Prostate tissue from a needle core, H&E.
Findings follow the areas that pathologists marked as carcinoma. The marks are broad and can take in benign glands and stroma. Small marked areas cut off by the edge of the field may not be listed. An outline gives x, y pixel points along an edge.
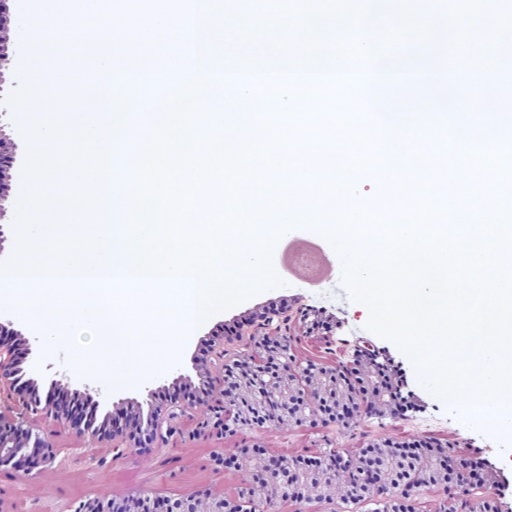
Diagnosis: prostatic adenocarcinoma
Gleason pattern 4: about 55% of the tissue
Cribriform pattern: absent.
Pattern 4:
511,472 456,426 423,424 441,407 401,360 323,334 235,359 179,473 106,484 62,511 511,511